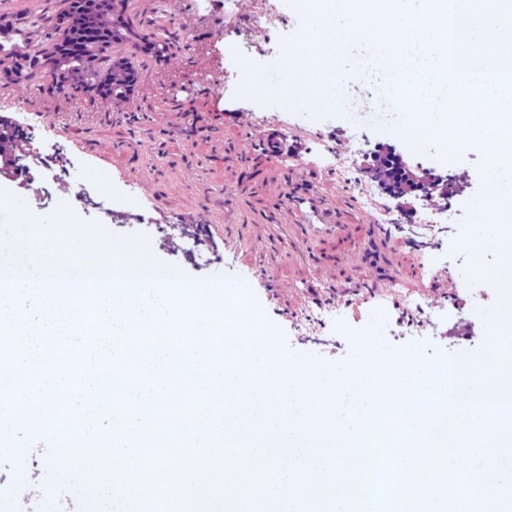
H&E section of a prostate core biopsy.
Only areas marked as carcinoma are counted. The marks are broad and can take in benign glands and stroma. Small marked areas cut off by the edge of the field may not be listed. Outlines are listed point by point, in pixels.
Adenocarcinoma, Gleason pattern 4 in about 15% of the tissue.
Pattern 4:
0,0 0,62 22,73 19,84 29,78 127,100 139,91 136,70 168,53 164,34 119,0